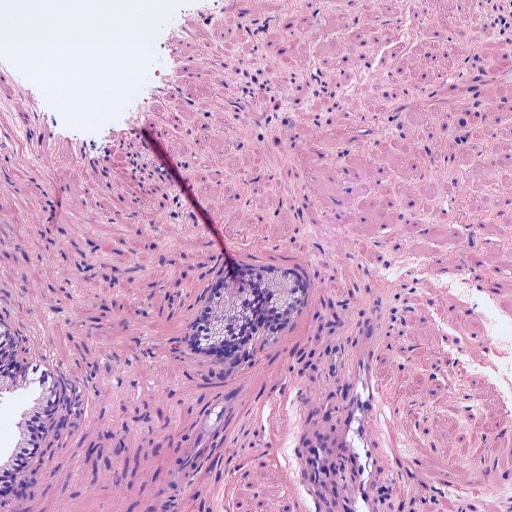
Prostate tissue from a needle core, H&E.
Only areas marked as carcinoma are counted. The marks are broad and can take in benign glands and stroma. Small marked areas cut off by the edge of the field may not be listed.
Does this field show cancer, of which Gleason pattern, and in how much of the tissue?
No carcinoma. Benign prostate.